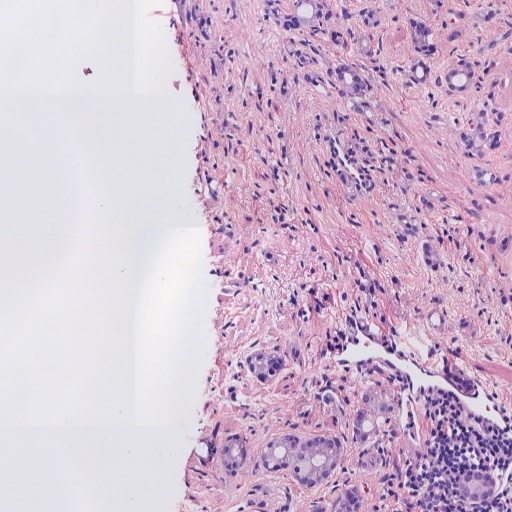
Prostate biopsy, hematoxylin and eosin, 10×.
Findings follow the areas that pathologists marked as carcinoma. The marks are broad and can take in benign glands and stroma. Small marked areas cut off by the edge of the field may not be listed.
Prostatic adenocarcinoma, Gleason pattern 5 in about 60% and pattern 3 in about 10% of the tissue.